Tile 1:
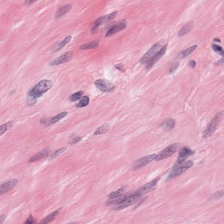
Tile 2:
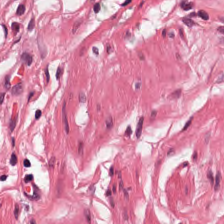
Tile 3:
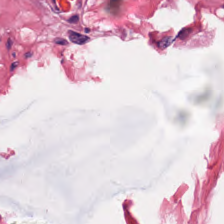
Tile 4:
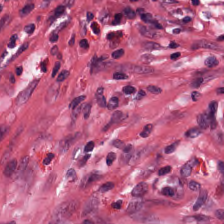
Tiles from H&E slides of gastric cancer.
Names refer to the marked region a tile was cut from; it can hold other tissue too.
Tile 1: muscle.
Tile 2: muscle.
Tile 3: mucus.
Tile 4: stroma.